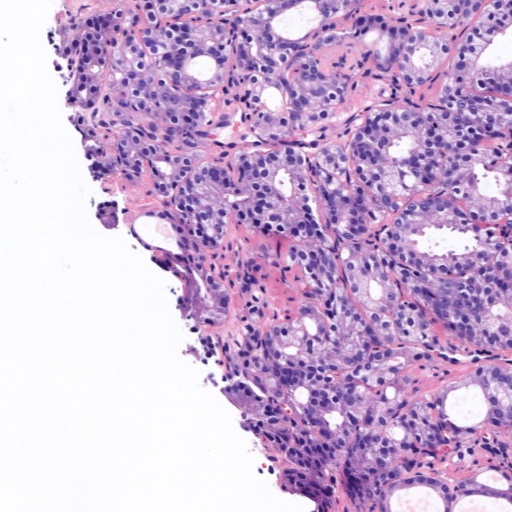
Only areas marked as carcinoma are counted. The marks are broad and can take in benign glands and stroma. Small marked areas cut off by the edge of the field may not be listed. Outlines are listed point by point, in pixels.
Prostate tissue from a needle core, H&E.
Adenocarcinoma of the prostate, Gleason pattern 4 in nearly all of the tissue.
No cribriform glands.
Pattern 4:
(68, 0) (81, 152) (197, 234) (204, 322) (301, 424) (330, 511) (511, 507) (511, 58) (486, 62) (511, 0)